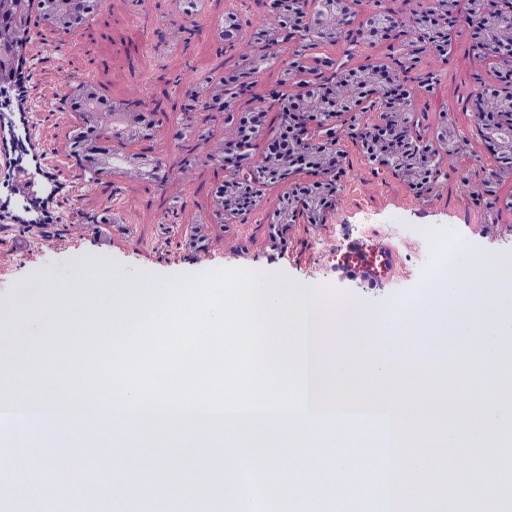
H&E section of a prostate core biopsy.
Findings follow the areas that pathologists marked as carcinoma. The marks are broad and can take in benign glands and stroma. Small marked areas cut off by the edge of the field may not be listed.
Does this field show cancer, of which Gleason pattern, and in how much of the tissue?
Yes: adenocarcinoma of the prostate, Gleason pattern 5.
Pattern 5 in about 65% of the tissue.